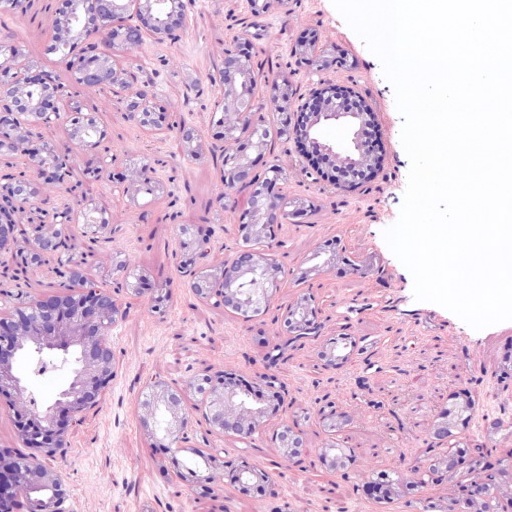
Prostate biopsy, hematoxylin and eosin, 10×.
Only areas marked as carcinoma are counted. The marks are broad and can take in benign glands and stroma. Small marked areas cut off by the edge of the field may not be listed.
Diagnosis: adenocarcinoma of the prostate
Gleason pattern 4: about 35% of the tissue
Gleason pattern 3: about 15% of the tissue
No cribriform glands.